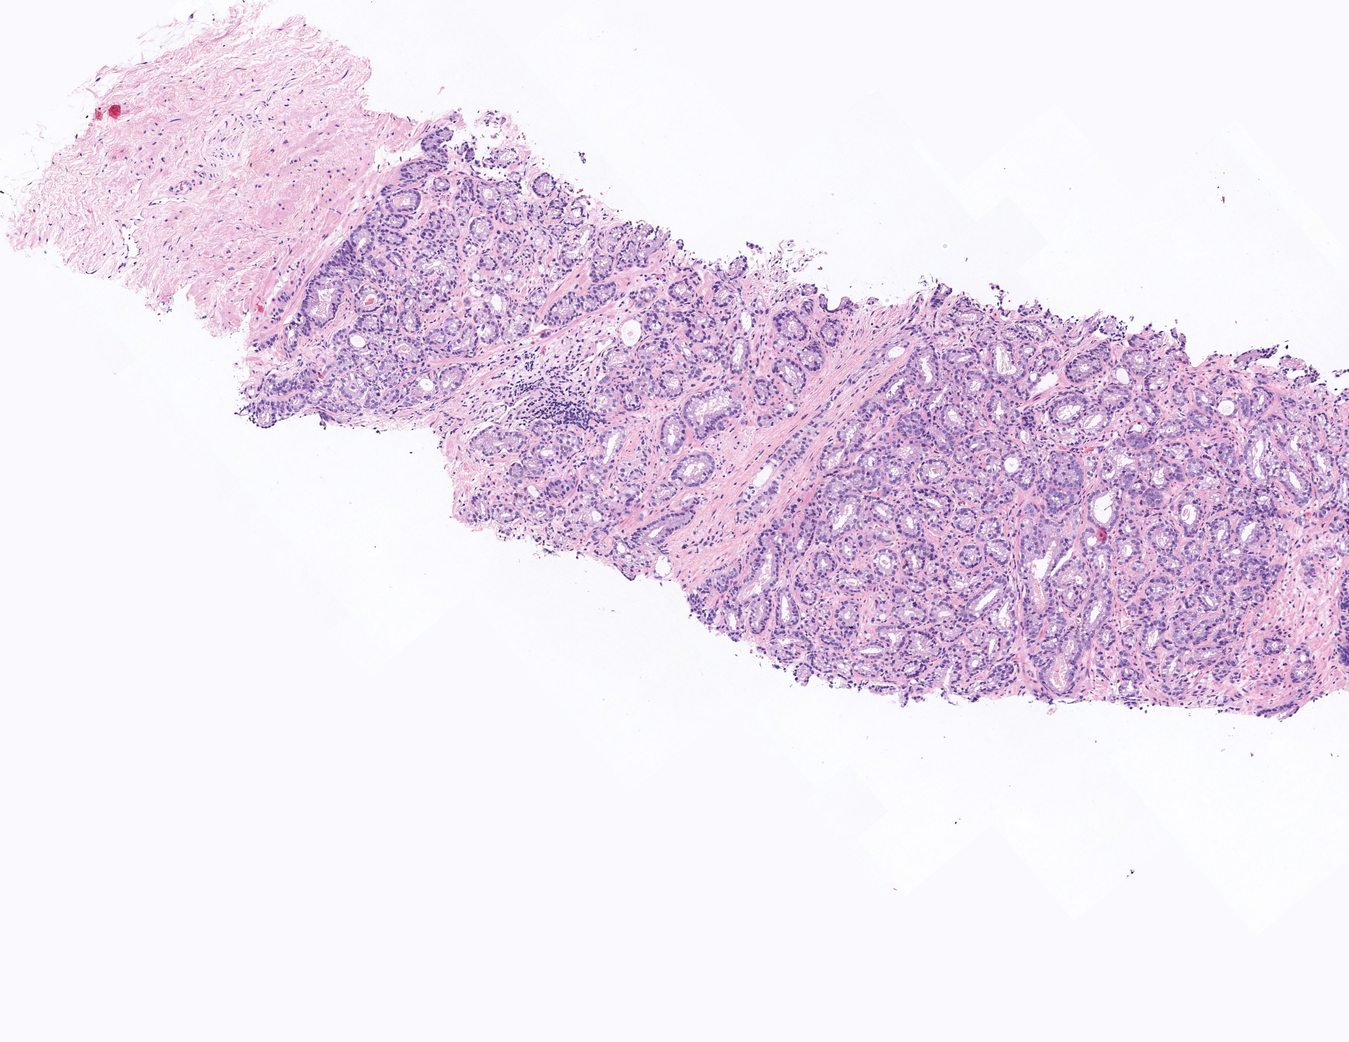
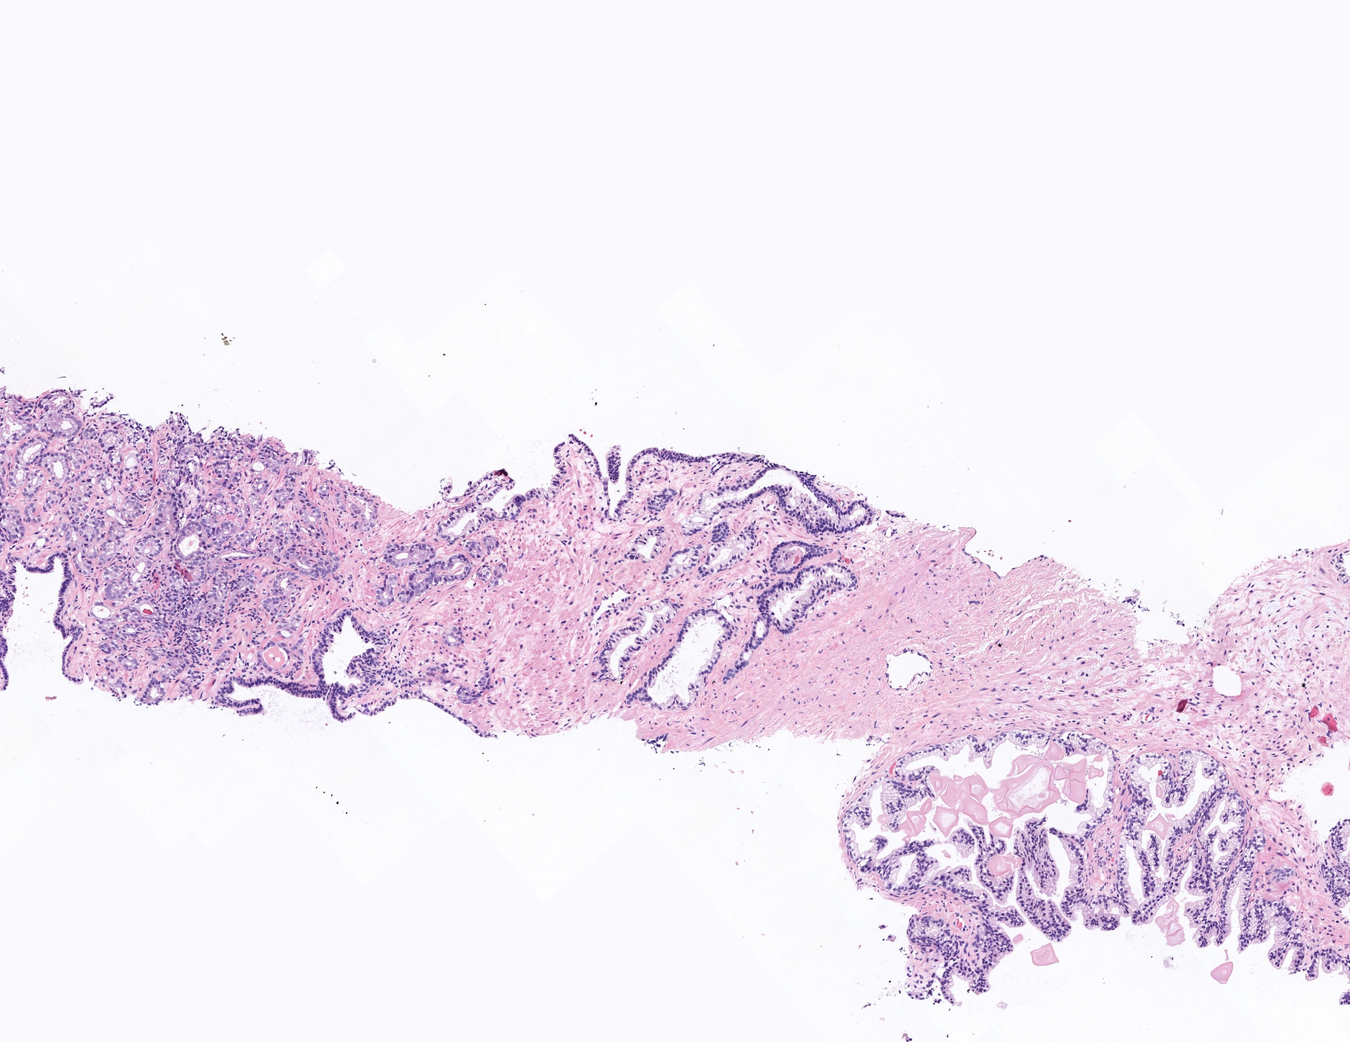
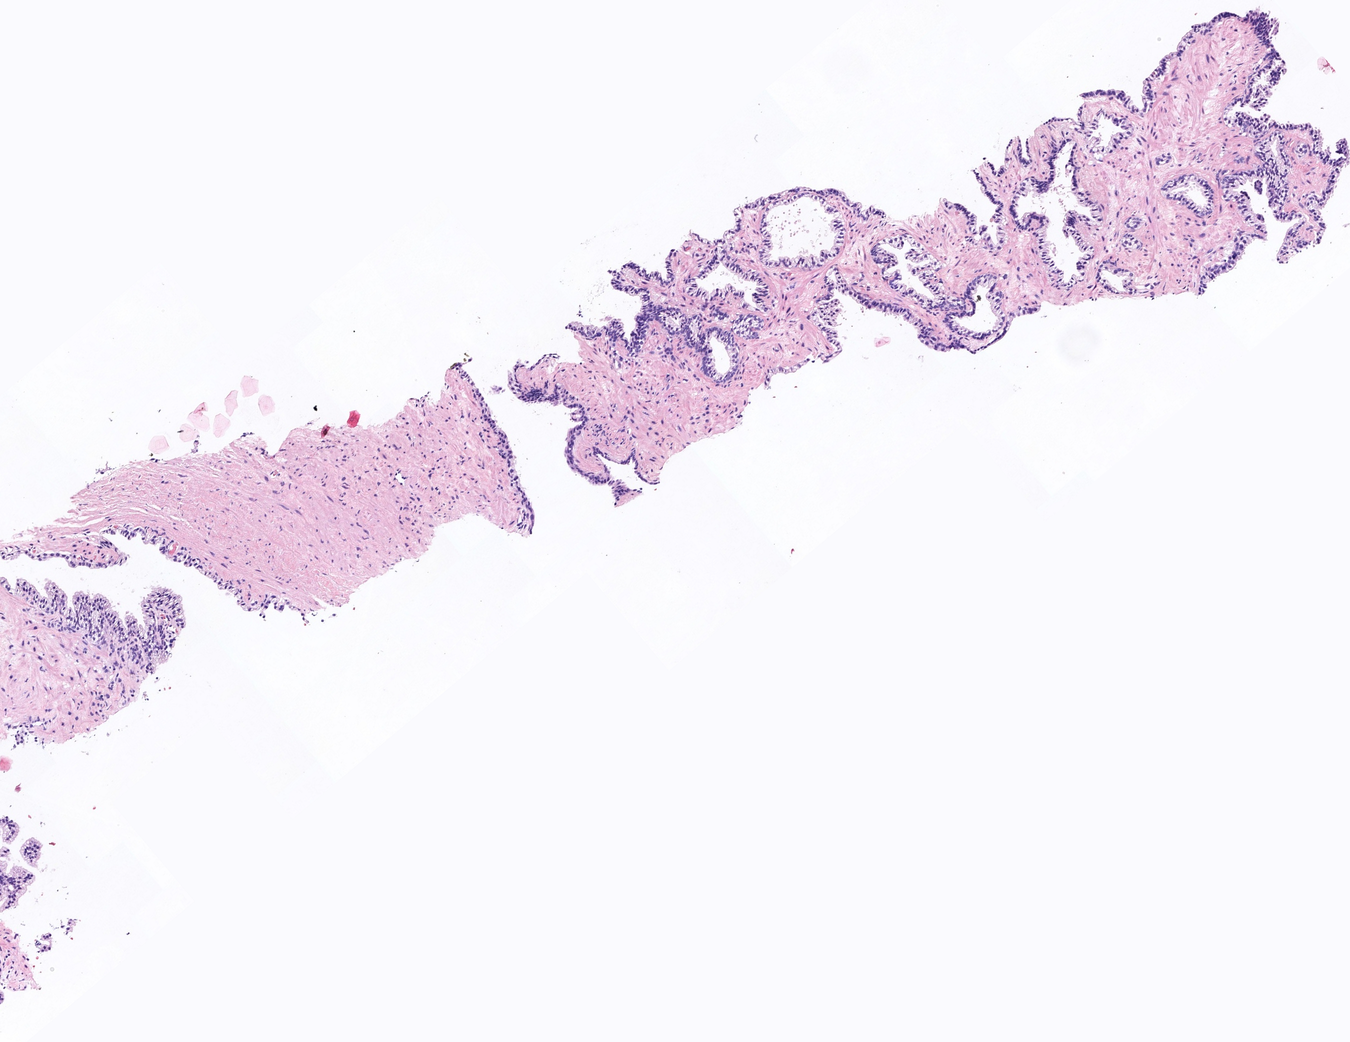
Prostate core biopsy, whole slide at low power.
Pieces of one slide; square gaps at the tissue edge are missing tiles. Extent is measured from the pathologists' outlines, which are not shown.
Adenocarcinoma. The tumor in these pieces is Gleason pattern 3 and involves about 35% of the tissue.
The biopsy was reported as Gleason score 3+4=7, grade group 2.